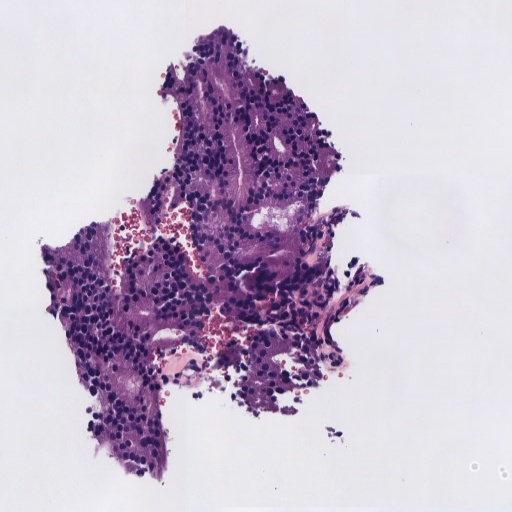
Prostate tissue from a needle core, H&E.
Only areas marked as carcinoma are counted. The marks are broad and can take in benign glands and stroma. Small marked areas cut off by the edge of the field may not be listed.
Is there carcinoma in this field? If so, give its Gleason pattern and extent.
Yes: adenocarcinoma, Gleason pattern 4.
Pattern 4 in about 75% of the tissue.
Cribriform glands are present.